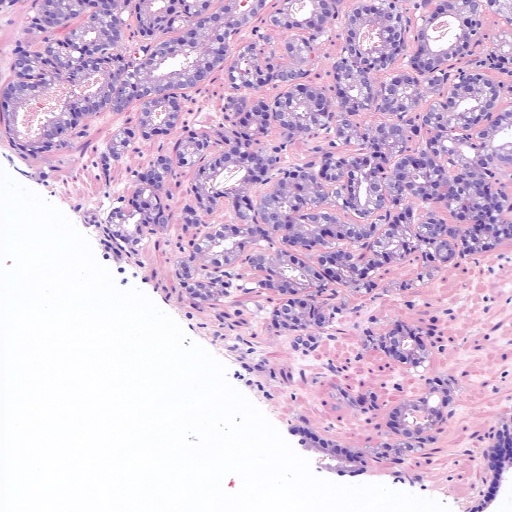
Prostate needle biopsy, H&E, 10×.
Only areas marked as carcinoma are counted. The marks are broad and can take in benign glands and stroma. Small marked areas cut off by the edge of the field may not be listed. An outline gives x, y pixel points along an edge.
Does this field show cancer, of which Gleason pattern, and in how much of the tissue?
Yes: adenocarcinoma of the prostate, Gleason pattern 3.
Pattern 3 in nearly all of the tissue.
Pattern 3:
0,0 0,163 341,478 416,478 466,433 511,335 511,0